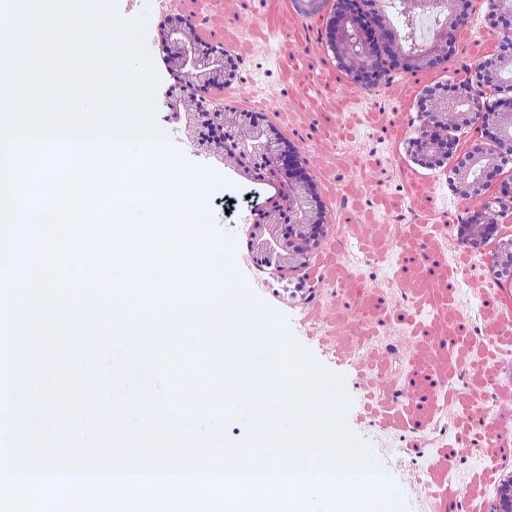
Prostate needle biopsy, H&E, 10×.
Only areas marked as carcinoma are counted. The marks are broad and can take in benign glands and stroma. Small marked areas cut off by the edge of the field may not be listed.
Adenocarcinoma of the prostate, Gleason pattern 3 in about 30% of the tissue.